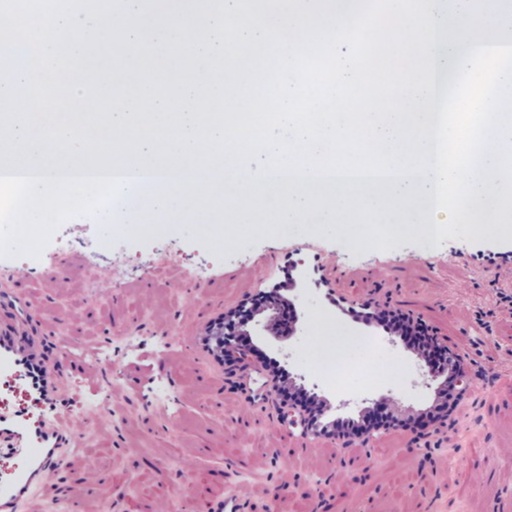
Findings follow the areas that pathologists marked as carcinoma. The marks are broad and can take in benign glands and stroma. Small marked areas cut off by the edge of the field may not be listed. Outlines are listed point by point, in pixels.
H&E section of a prostate core biopsy.
Benign prostatic tissue; no carcinoma.